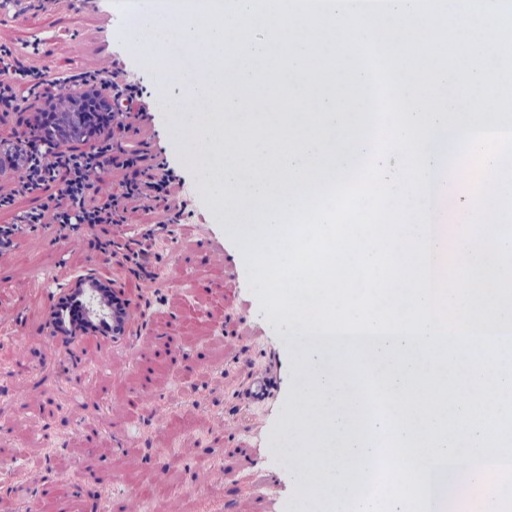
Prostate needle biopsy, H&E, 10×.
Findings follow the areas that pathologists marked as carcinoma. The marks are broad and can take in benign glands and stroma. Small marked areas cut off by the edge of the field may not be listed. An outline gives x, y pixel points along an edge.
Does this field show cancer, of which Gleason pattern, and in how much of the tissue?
No carcinoma. Benign prostate.